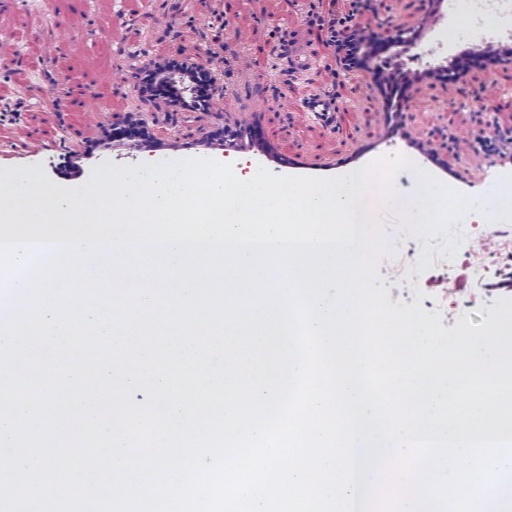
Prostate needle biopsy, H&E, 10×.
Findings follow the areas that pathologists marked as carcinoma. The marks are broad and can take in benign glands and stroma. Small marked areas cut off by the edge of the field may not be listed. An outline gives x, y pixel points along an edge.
No carcinoma. Benign prostate.